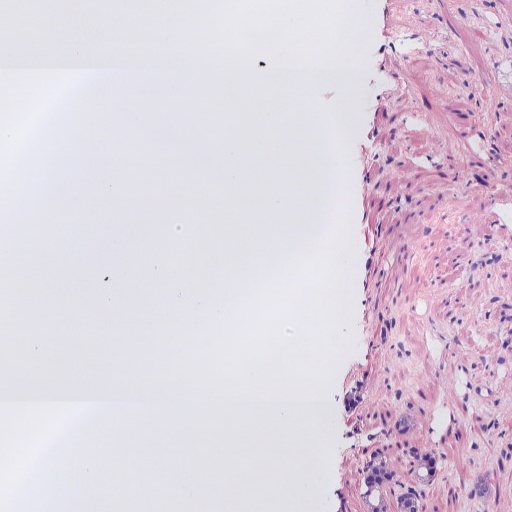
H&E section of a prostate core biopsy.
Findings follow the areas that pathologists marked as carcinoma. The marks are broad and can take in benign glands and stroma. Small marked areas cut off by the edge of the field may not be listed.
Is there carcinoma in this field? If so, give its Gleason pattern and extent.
Yes: adenocarcinoma of the prostate, Gleason pattern 3.
Pattern 3 in about 10% of the tissue.